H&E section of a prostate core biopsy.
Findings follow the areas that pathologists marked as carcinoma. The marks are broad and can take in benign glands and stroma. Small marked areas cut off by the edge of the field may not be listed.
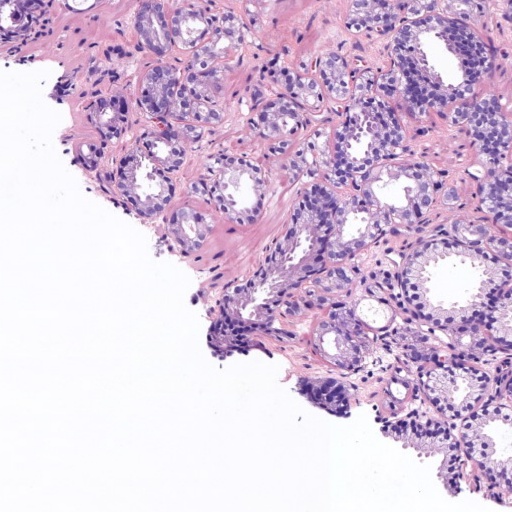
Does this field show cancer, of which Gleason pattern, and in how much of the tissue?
Yes: prostatic adenocarcinoma, Gleason patterns 3 and 4.
Pattern 3 in about 10% and pattern 4 in under 5% of the tissue.